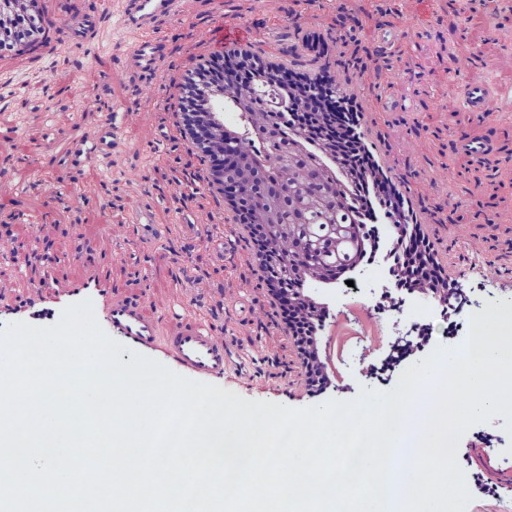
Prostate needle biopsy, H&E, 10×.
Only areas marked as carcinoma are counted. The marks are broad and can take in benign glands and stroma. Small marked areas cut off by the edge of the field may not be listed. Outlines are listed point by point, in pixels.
Benign prostatic tissue; no carcinoma.